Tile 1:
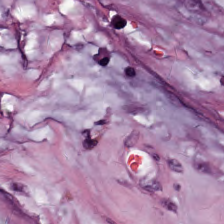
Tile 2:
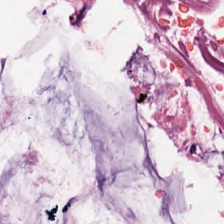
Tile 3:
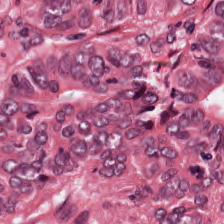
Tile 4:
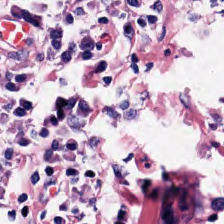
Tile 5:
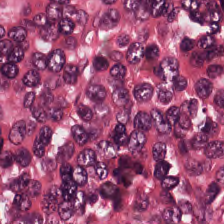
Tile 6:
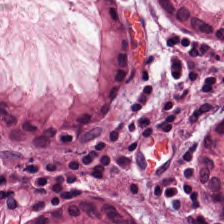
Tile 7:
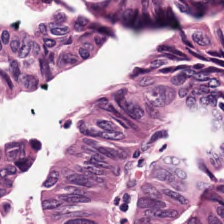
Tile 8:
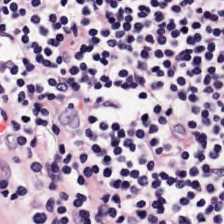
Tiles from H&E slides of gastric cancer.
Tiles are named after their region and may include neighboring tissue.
Tile 1: mucus.
Tile 2: mucus.
Tile 3: tumor epithelium.
Tile 4: debris.
Tile 5: tumor epithelium.
Tile 6: normal mucosa.
Tile 7: tumor epithelium.
Tile 8: lymphocyte aggregate.